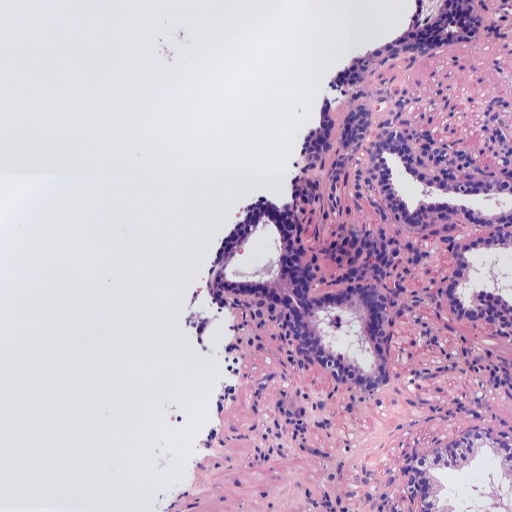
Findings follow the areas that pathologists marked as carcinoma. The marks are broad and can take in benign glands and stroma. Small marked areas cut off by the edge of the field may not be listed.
H&E section of a prostate core biopsy.
No carcinoma. Benign prostate.